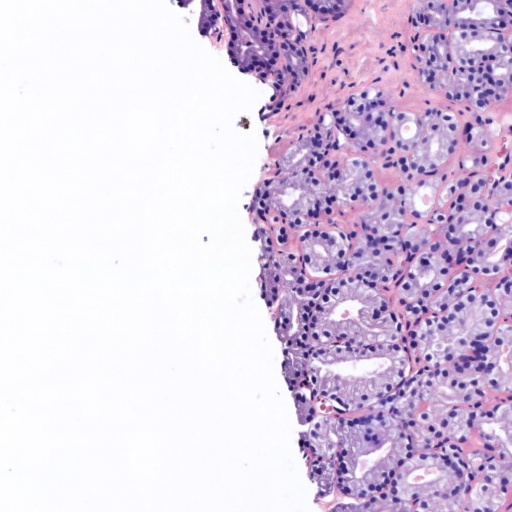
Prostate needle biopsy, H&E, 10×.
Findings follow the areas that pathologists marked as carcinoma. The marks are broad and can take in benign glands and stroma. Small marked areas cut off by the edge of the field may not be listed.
Adenocarcinoma of the prostate, Gleason pattern 4 in about 85% of the tissue.